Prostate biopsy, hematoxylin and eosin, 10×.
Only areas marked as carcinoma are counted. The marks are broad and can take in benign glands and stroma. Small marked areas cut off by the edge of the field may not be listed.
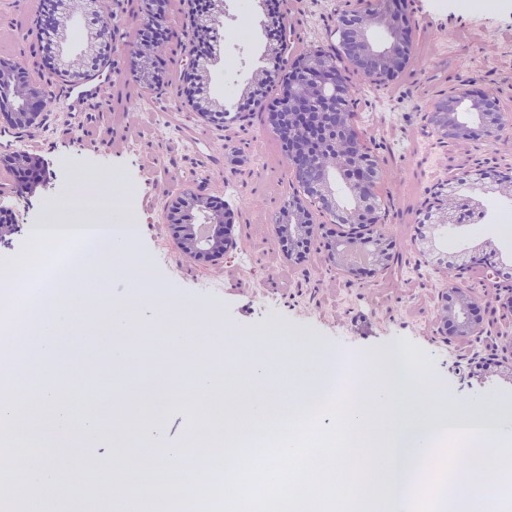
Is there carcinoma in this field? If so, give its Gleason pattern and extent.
Yes: prostatic adenocarcinoma, Gleason pattern 3.
Pattern 3 in about 65% of the tissue.